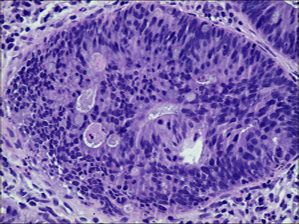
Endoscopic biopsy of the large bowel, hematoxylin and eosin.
This is colorectal adenocarcinoma.